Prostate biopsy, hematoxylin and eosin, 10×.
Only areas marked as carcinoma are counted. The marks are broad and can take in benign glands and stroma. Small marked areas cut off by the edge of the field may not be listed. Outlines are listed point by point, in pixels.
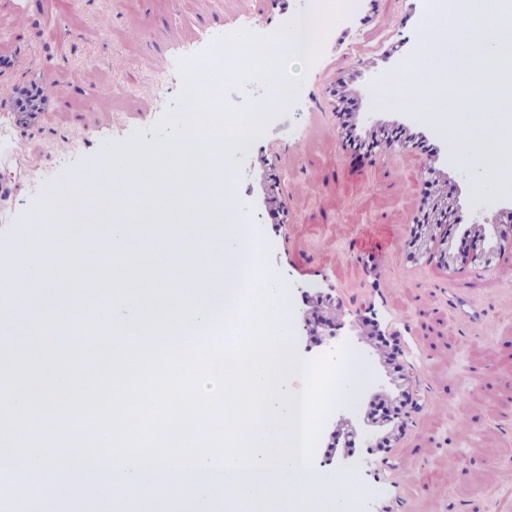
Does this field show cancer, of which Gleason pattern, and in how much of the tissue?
Yes: prostatic adenocarcinoma, Gleason pattern 4.
Pattern 4 in under 5% of the tissue.
Cribriform pattern: absent.
Pattern 4:
(37, 75) (27, 75) (0, 88) (1, 120) (21, 136) (35, 133) (50, 114) (50, 91)